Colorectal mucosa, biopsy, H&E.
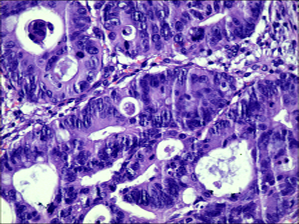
Impression: colorectal adenocarcinoma.